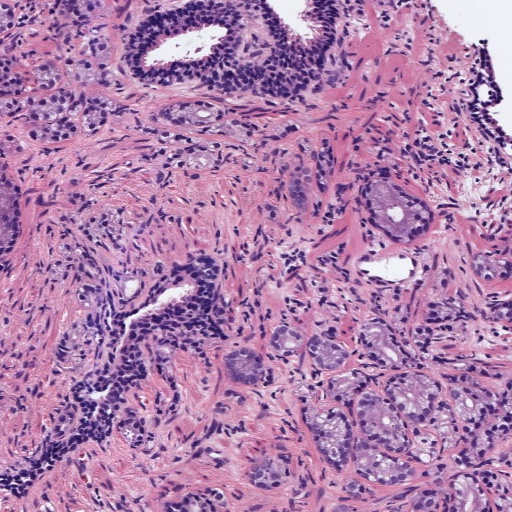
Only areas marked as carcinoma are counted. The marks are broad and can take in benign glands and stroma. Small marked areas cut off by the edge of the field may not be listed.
Prostate needle biopsy, H&E, 10×.
Adenocarcinoma, Gleason pattern 3 in about 15% of the tissue.